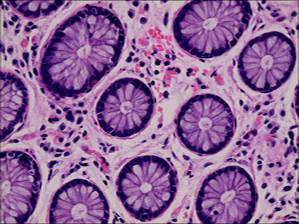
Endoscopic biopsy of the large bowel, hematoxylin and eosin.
Impression: normal colorectal mucosa.